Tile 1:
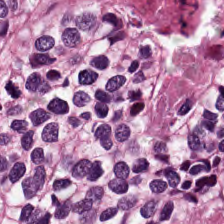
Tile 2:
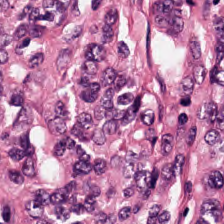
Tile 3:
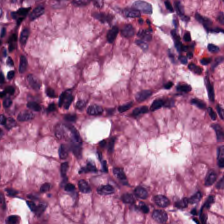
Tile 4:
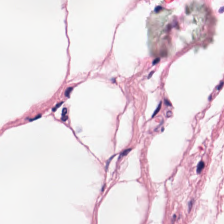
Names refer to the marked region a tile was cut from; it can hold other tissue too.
Stomach tissue of gastric cancer patients, hematoxylin and eosin.
Tile 1: tumor epithelium.
Tile 2: tumor epithelium.
Tile 3: normal gastric mucosa.
Tile 4: adipose tissue.